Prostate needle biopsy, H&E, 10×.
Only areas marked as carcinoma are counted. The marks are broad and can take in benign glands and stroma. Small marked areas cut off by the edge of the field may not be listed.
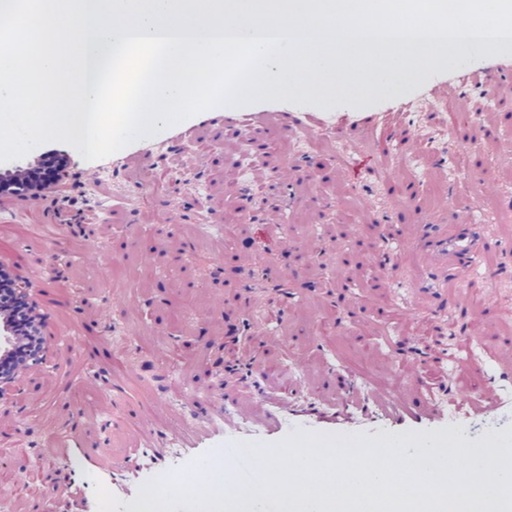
Benign prostatic tissue; no carcinoma.